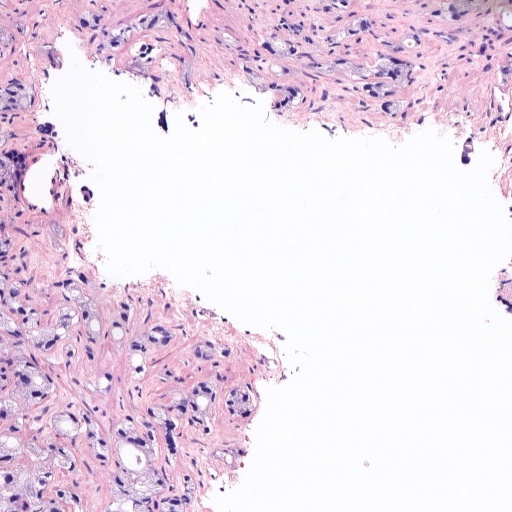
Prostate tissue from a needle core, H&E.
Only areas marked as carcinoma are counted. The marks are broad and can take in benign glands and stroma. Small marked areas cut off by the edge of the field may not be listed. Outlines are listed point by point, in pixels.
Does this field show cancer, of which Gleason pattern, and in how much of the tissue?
Yes: adenocarcinoma of the prostate, Gleason patterns 4 and 5.
Pattern 4 in under 5% and pattern 5 in under 5% of the tissue.
Pattern 4:
42,364 30,362 15,372 4,393 0,394 0,431 14,422 22,410 50,393 51,376
Pattern 5:
0,472 0,511 43,511 42,498 55,477 53,479 44,472 26,477 21,476 18,470